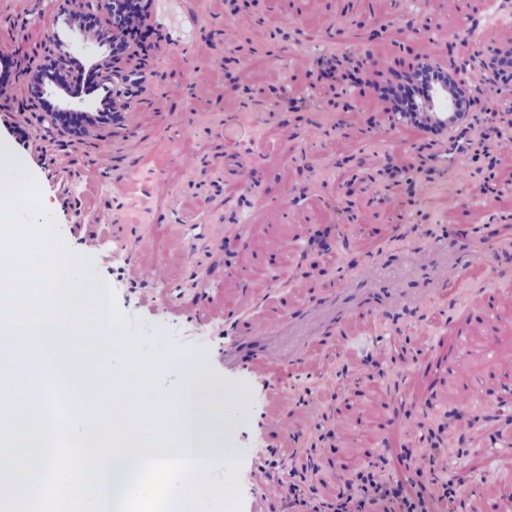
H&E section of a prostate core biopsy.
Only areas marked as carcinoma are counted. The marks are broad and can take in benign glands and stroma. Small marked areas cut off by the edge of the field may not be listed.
No carcinoma. Benign prostate.